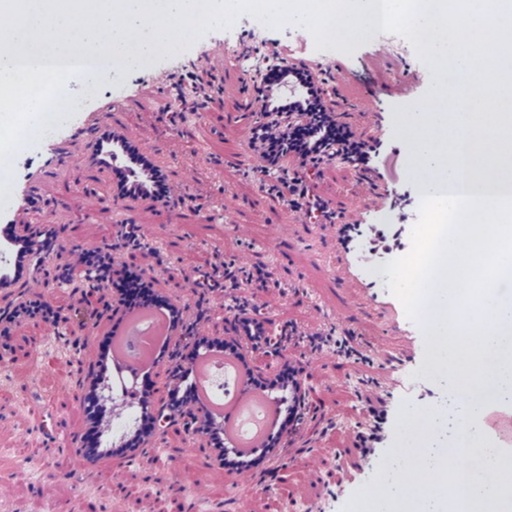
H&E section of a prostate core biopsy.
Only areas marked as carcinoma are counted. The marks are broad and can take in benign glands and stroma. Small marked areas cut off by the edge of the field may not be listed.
Benign prostatic tissue; no carcinoma.